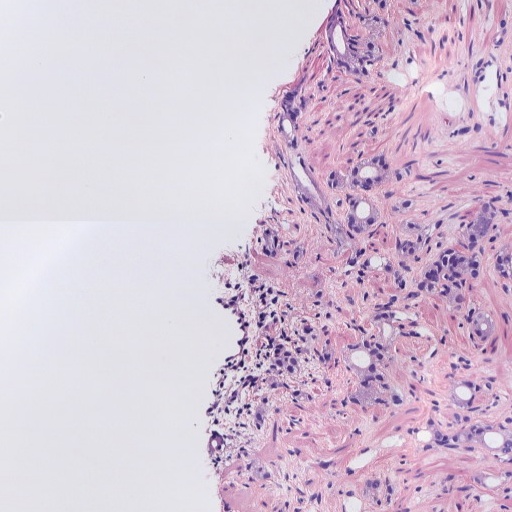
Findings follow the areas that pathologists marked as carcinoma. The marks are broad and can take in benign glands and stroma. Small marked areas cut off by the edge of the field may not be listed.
Prostate tissue from a needle core, H&E.
Adenocarcinoma of the prostate, Gleason pattern 3 in about 75% of the tissue.